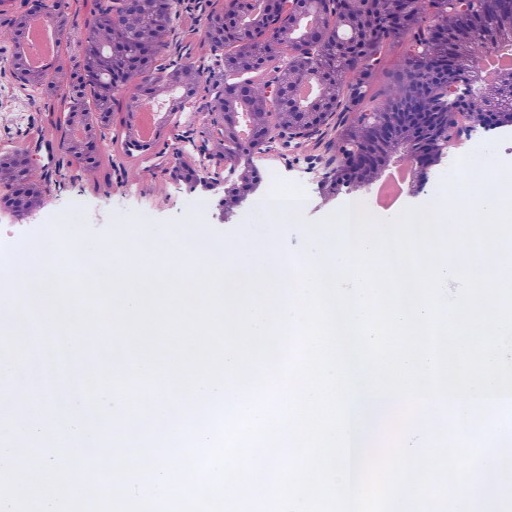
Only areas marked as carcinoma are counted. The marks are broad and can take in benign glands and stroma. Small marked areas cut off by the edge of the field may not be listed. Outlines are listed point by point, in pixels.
Prostate tissue from a needle core, H&E.
Adenocarcinoma of the prostate, Gleason pattern 3 in about 80% of the tissue.
Pattern 3:
0,0 5,191 283,141 351,148 418,98 468,131 511,115 511,0